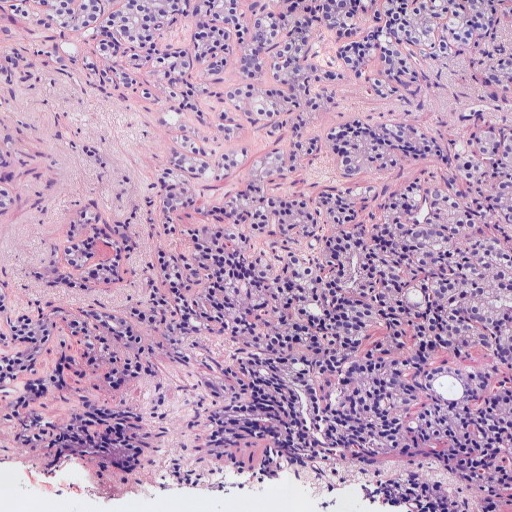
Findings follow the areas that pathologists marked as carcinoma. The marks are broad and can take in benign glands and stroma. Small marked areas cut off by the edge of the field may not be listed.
Prostate biopsy, hematoxylin and eosin, 10×.
Prostatic adenocarcinoma, Gleason pattern 4 in nearly all of the tissue.